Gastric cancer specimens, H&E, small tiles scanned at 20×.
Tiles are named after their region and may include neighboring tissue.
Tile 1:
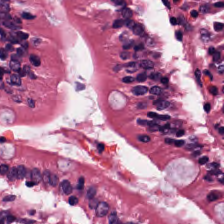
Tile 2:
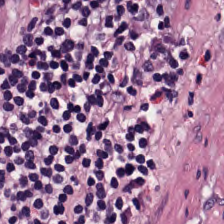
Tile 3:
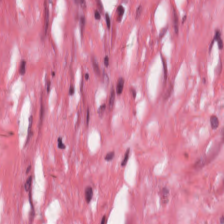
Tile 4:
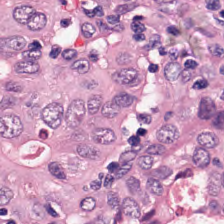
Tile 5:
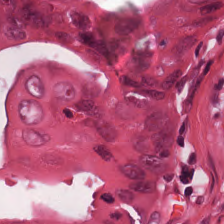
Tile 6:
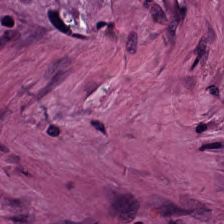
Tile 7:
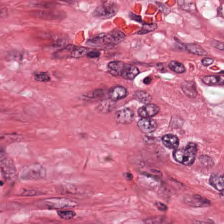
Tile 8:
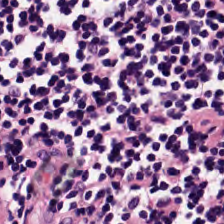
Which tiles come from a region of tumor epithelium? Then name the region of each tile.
Tiles 4 and 5.
Tile 1: normal gastric mucosa.
Tile 2: lymphocyte aggregate.
Tile 3: stroma.
Tile 4: tumor epithelium.
Tile 5: tumor epithelium.
Tile 6: smooth muscle.
Tile 7: stroma.
Tile 8: lymphocyte aggregate.